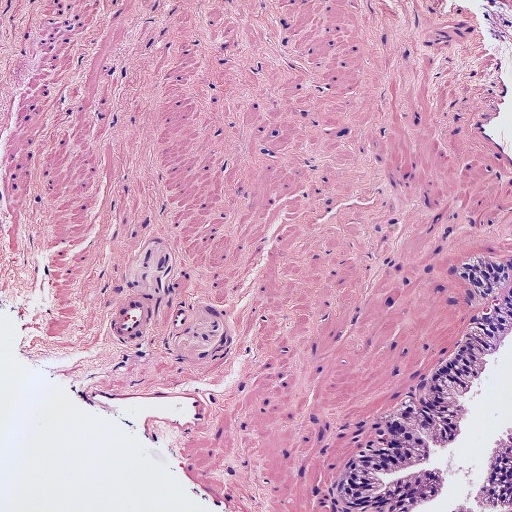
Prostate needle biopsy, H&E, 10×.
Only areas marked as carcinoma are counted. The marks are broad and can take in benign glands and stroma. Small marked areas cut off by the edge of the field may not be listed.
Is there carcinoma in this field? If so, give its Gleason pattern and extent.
Benign prostatic tissue; no carcinoma.